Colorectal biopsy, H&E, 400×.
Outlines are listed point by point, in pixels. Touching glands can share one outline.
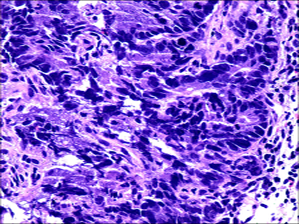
This is colorectal adenocarcinoma.
Tumor epithelium:
0,0 0,61 13,61 21,70 37,68 59,101 74,108 78,103 66,93 70,76 57,68 48,48 60,45 65,34 74,38 82,28 69,24 67,0
15,126 17,134 24,143 34,145 42,143 56,153 63,150 93,165 82,176 73,180 50,179 47,184 42,186 45,192 62,191 84,194 83,190 87,186 95,184 97,178 104,172 116,169 121,158 115,158 104,151 94,151 82,147 79,137 67,135 59,126 52,126 47,120 36,117 32,121 27,119
261,169 254,156 243,156 232,165 211,163 212,169 204,174 175,160 170,181 160,183 161,191 153,190 145,197 141,211 124,203 106,208 104,216 80,211 50,215 63,223 237,223 234,213 245,195 244,179 258,175
270,30 252,46 238,49 227,56 225,63 204,70 198,76 174,76 172,71 192,56 192,42 203,36 201,22 216,2 208,0 199,10 184,10 184,17 168,20 162,27 149,27 134,34 123,31 110,34 119,59 132,49 141,53 172,54 175,62 171,65 138,65 133,69 137,77 147,71 157,74 148,79 145,89 124,81 125,86 117,89 118,102 112,106 99,106 97,103 111,94 101,90 94,80 96,73 91,69 90,87 76,93 91,100 95,111 93,122 97,125 119,113 126,95 140,100 147,125 132,145 147,160 152,159 148,138 160,132 167,140 186,141 196,150 205,146 217,151 224,147 247,147 251,140 263,134 266,126 264,115 267,111 255,98 255,92 264,86 262,76 276,60 277,47